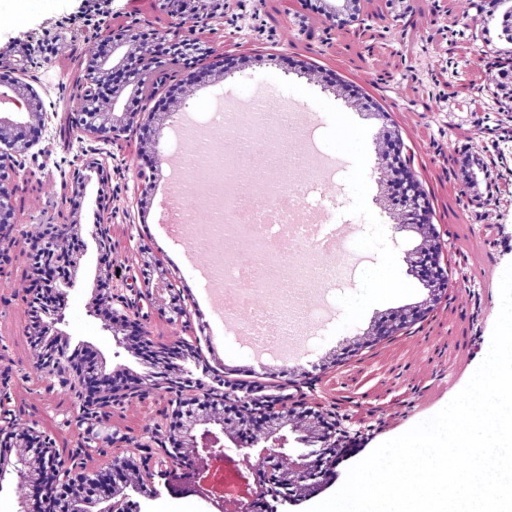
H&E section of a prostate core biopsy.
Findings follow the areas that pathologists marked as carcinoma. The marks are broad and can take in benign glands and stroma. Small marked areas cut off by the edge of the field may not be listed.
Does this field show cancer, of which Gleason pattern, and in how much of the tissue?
Yes: adenocarcinoma, Gleason pattern 4.
Pattern 4 in under 5% of the tissue.